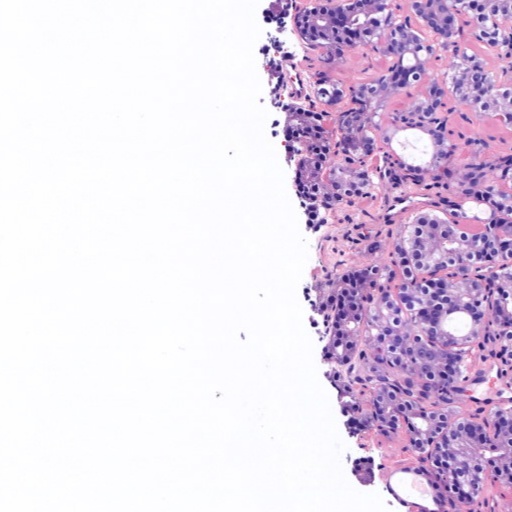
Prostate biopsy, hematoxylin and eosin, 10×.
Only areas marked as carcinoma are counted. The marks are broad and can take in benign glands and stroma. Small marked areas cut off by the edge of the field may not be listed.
Adenocarcinoma, Gleason pattern 4 in about 85% of the tissue.